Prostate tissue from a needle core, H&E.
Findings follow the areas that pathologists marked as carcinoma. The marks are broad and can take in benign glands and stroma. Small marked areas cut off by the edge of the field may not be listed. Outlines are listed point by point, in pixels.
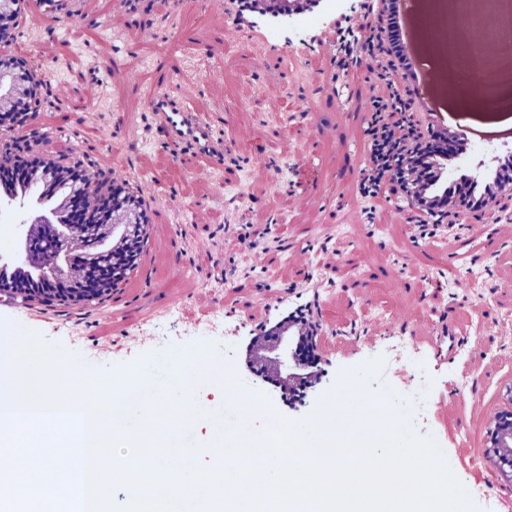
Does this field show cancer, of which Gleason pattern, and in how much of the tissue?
Benign prostatic tissue; no carcinoma.